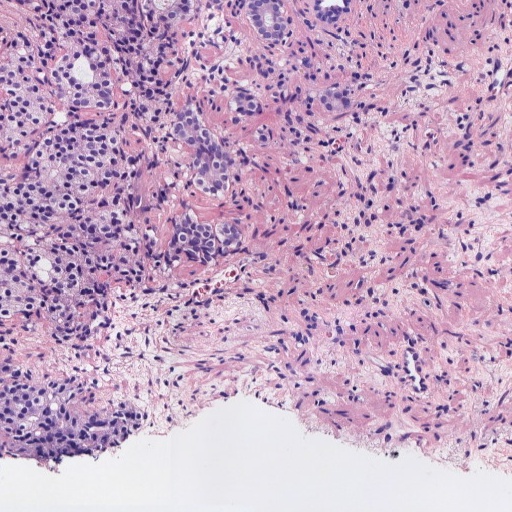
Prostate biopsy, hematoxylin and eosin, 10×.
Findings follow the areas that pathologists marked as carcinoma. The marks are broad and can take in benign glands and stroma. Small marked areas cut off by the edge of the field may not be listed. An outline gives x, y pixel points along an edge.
Adenocarcinoma of the prostate, Gleason pattern 4 in about 40% and pattern 3 in under 5% of the tissue.
No cribriform glands.
Pattern 4:
(236, 0) (233, 24) (232, 0) (0, 0) (4, 458) (64, 458) (149, 419) (128, 354) (133, 291) (246, 266) (246, 226) (177, 182) (192, 167) (266, 202) (246, 142) (203, 118) (202, 104) (260, 123) (251, 136) (265, 146) (286, 127) (293, 147) (317, 105) (352, 108) (347, 85) (307, 97) (262, 49) (236, 56) (255, 77) (227, 68) (197, 25) (231, 34)
Pattern 3:
(246, 0) (243, 6) (243, 21) (251, 36) (270, 48) (271, 44) (277, 45) (287, 39) (291, 34) (290, 21) (286, 19) (282, 0)